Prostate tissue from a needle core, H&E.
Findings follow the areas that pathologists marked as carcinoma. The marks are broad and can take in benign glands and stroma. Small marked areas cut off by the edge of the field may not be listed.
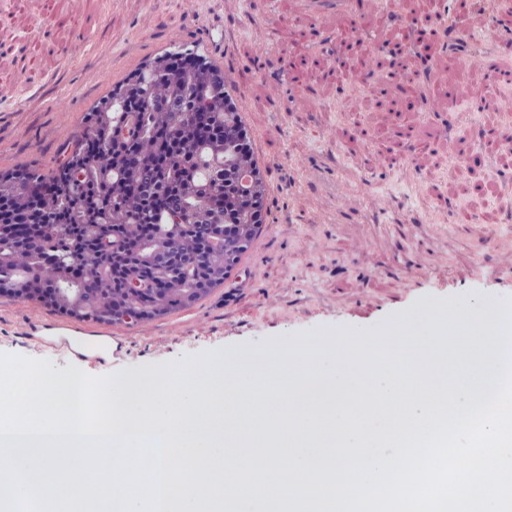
Adenocarcinoma, Gleason pattern 4 in about 30% of the tissue.
Cribriform glands are present.